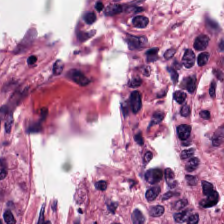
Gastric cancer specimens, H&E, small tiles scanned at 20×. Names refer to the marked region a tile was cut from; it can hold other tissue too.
Region of tumor epithelium.
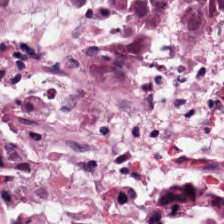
Region of debris.